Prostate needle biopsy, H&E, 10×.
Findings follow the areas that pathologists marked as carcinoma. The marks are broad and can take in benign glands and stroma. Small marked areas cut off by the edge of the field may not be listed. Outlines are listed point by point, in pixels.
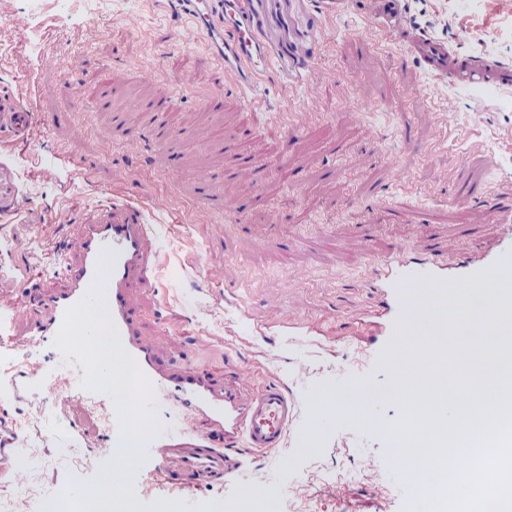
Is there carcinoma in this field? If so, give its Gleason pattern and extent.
No carcinoma. Benign prostate.